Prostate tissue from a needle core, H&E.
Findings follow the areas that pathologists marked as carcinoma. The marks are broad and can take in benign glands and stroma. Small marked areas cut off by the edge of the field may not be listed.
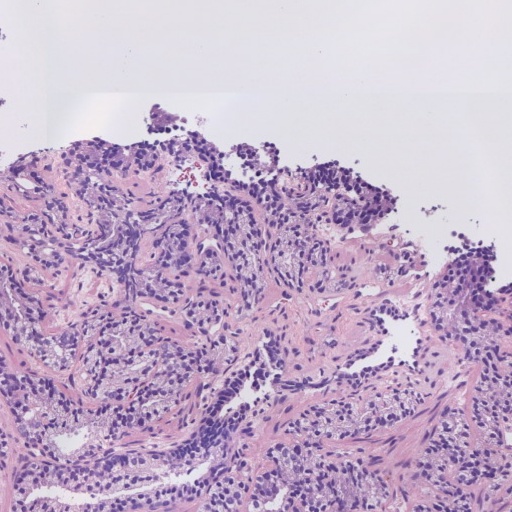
Adenocarcinoma, Gleason pattern 4 in nearly all of the tissue.